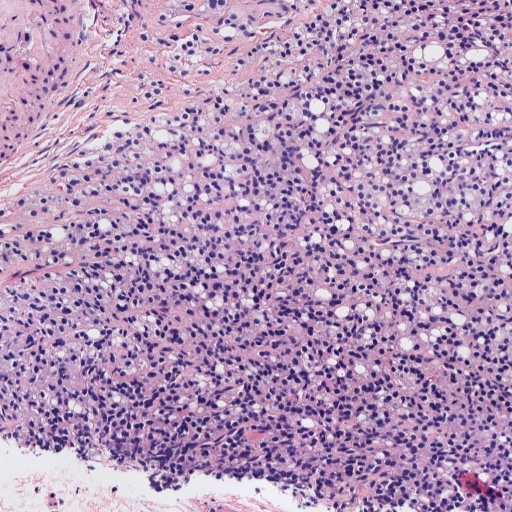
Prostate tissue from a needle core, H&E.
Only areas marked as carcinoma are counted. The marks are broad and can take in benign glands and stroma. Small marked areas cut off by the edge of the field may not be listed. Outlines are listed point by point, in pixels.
Adenocarcinoma of the prostate, Gleason pattern 4 in about 85% of the tissue.
Cribriform pattern: absent.
Pattern 4:
185,2 136,90 0,206 0,422 511,505 511,0